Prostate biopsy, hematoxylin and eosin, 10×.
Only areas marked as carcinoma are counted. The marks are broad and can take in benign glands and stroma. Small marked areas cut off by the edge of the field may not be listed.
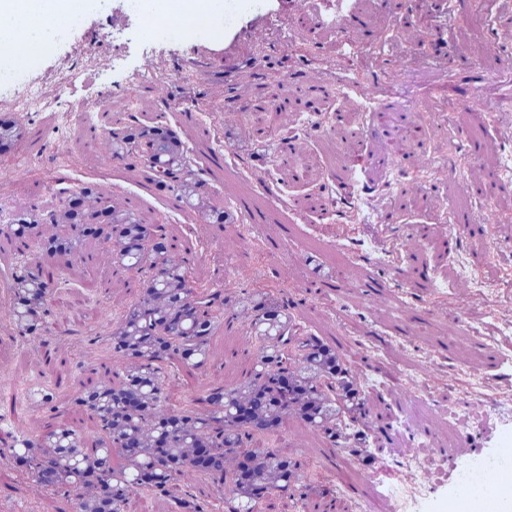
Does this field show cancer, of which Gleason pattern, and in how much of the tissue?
Yes: prostatic adenocarcinoma, Gleason pattern 4.
Pattern 4 in about 50% of the tissue.
No cribriform glands.